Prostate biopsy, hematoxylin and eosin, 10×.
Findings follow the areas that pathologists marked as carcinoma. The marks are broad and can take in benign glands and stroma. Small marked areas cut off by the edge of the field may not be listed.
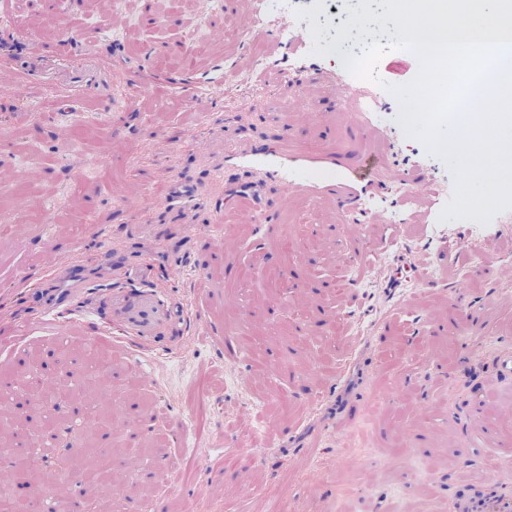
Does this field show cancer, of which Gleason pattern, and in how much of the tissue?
Benign prostatic tissue; no carcinoma.